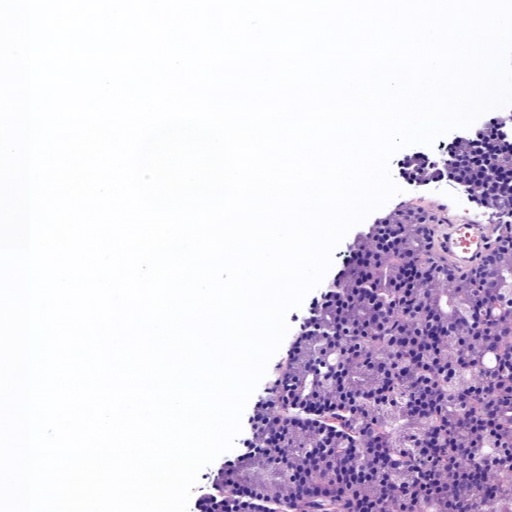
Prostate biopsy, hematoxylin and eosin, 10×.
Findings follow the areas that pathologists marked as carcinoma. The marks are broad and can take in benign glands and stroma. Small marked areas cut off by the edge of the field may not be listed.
Diagnosis: adenocarcinoma
Gleason pattern 4: about 80% of the tissue
There is a cribriform component.